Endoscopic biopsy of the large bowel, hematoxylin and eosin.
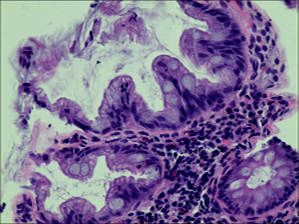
Diagnosis: serrated adenoma.